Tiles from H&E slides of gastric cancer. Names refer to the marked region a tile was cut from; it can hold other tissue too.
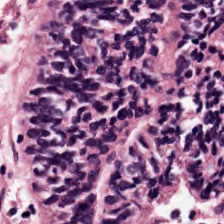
Tissue type: lymphocyte aggregate.